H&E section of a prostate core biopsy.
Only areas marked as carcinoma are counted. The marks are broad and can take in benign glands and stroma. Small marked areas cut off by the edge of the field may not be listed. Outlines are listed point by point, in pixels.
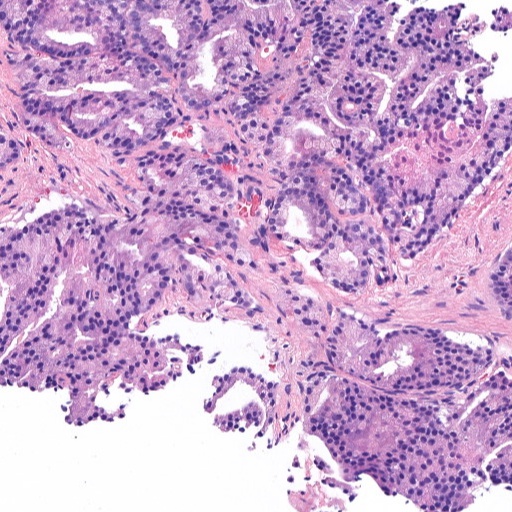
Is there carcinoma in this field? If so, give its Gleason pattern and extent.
Yes: adenocarcinoma of the prostate, Gleason pattern 4.
Pattern 4 in about 65% of the tissue.
No cribriform glands.
Pattern 4:
0,378 134,383 145,317 248,257 389,281 511,152 472,18 424,8 384,46 376,0 0,0